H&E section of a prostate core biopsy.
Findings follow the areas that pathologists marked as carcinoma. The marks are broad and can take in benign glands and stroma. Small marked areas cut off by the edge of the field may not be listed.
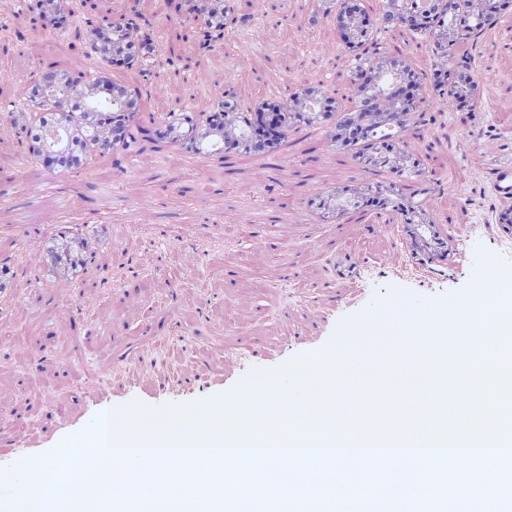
Prostatic adenocarcinoma, Gleason pattern 3 in about 65% of the tissue.